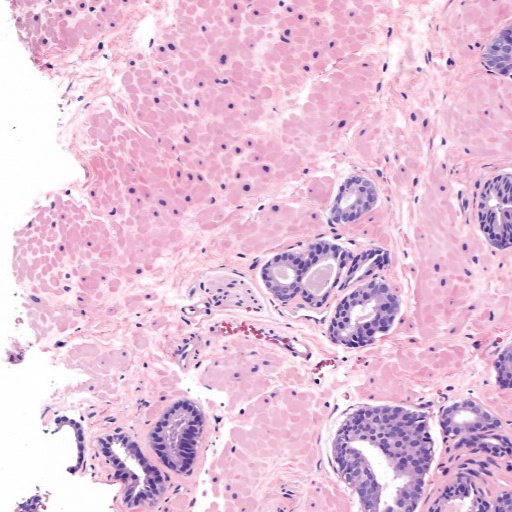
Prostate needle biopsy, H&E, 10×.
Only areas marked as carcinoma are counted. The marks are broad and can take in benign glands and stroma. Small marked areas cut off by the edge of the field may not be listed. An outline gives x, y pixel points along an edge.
Diagnosis: adenocarcinoma of the prostate
Gleason pattern 3: about 10% of the tissue
Gleason pattern 4: under 5% of the tissue
Pattern 3:
194,400 174,400 157,425 142,437 123,430 101,432 94,437 91,447 96,459 130,490 123,499 125,509 159,507 167,497 171,480 198,470 208,422
511,334 486,360 484,399 458,397 432,412 360,403 335,421 329,466 362,511 511,511
Pattern 4:
351,246 345,241 317,238 304,247 301,255 273,254 260,263 262,287 281,304 291,304 296,297 310,310 326,310 333,304 352,265